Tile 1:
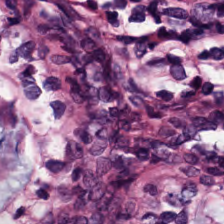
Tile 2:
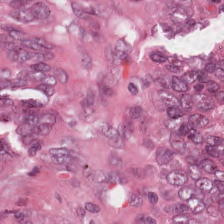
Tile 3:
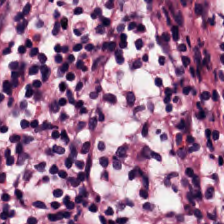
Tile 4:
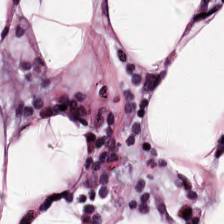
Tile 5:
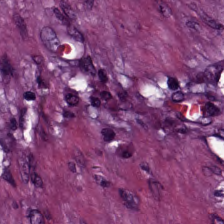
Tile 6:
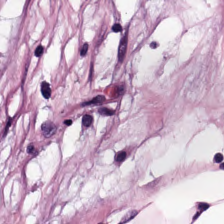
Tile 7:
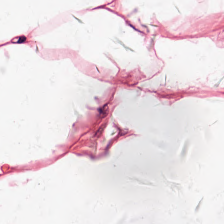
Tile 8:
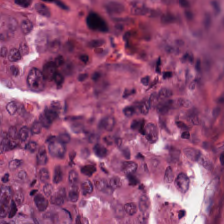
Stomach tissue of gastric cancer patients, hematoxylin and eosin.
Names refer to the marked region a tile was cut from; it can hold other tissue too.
Tile 1: tumor epithelium.
Tile 2: tumor epithelium.
Tile 3: lymphocyte aggregate.
Tile 4: adipose tissue.
Tile 5: stroma.
Tile 6: stroma.
Tile 7: adipose tissue.
Tile 8: tumor epithelium.